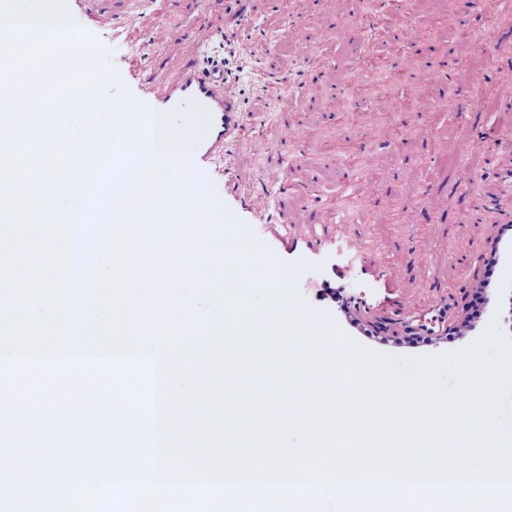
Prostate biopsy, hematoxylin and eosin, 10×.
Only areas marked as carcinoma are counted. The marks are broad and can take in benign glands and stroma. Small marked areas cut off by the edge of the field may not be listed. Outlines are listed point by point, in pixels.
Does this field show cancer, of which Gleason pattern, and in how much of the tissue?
Benign prostatic tissue; no carcinoma.